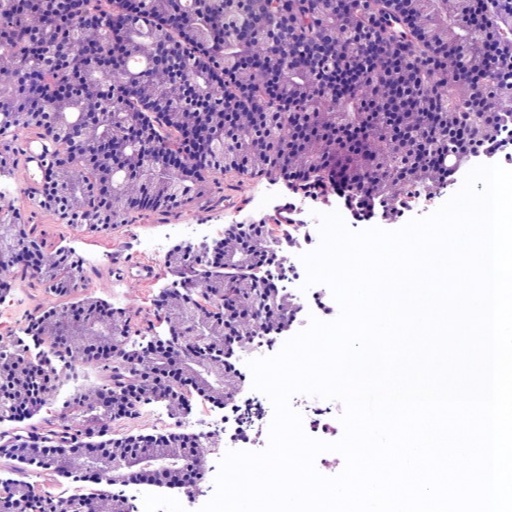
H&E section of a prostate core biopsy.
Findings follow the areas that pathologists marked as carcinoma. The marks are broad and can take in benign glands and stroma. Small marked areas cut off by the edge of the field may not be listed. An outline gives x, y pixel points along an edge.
Diagnosis: prostatic adenocarcinoma
Gleason pattern 4: about 55% of the tissue
Cribriform glands are present.
Pattern 4:
0,0 0,203 52,225 265,177 366,197 511,106 511,0